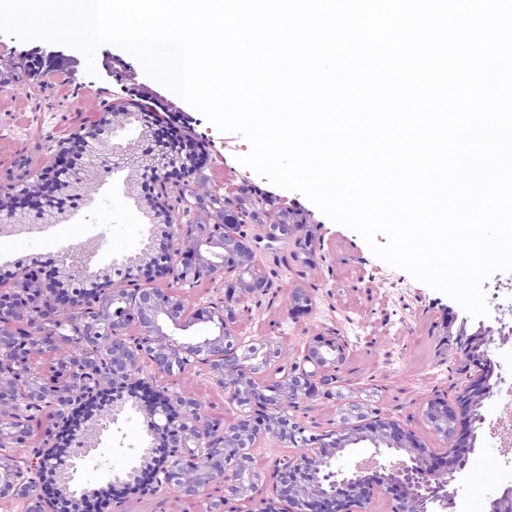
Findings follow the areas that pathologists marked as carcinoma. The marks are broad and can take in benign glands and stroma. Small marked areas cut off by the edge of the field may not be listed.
Prostate tissue from a needle core, H&E.
Adenocarcinoma, Gleason pattern 4 in about 40% of the tissue.